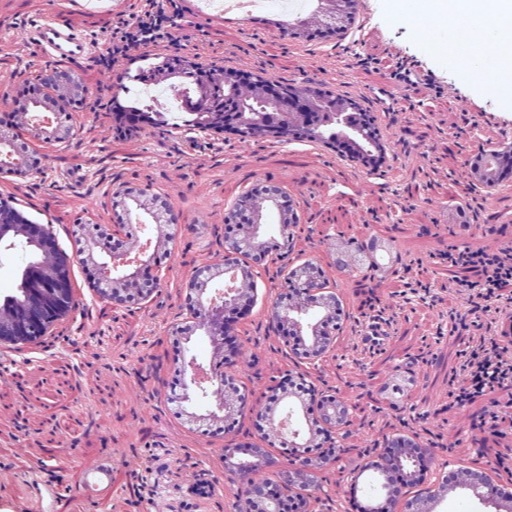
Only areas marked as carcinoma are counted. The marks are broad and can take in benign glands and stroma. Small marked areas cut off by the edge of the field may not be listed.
H&E section of a prostate core biopsy.
Prostatic adenocarcinoma, Gleason pattern 3 in about 25% of the tissue.